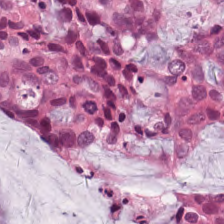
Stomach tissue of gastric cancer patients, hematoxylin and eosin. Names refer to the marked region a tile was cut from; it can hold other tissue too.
Region of tumor epithelium.
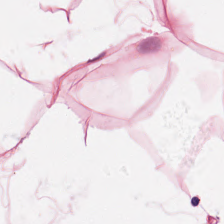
Region of adipose tissue.
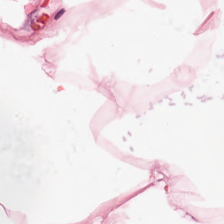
Region of adipose tissue.
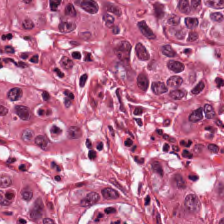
Region of tumor epithelium.